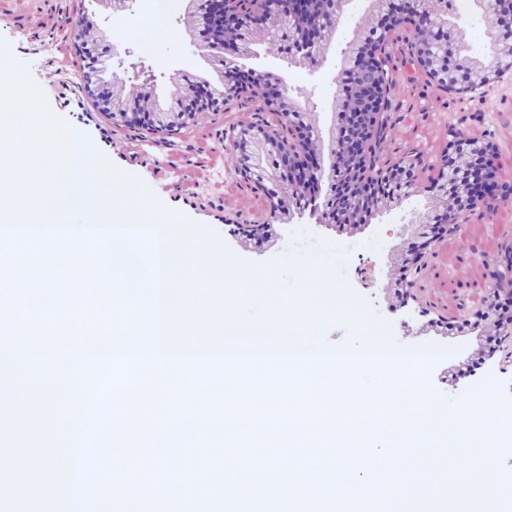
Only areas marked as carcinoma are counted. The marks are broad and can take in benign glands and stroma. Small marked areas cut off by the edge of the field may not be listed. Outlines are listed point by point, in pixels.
Prostate needle biopsy, H&E, 10×.
Benign prostatic tissue; no carcinoma.